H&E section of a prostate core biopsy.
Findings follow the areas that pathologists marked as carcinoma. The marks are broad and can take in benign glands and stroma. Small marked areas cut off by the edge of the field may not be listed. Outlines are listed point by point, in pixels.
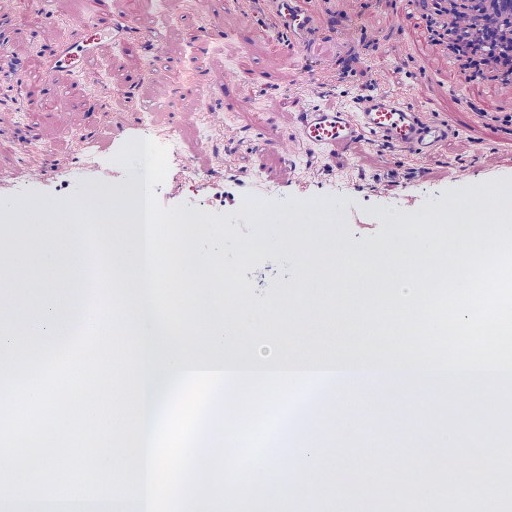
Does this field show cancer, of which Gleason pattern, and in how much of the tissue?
No carcinoma. Benign prostate.